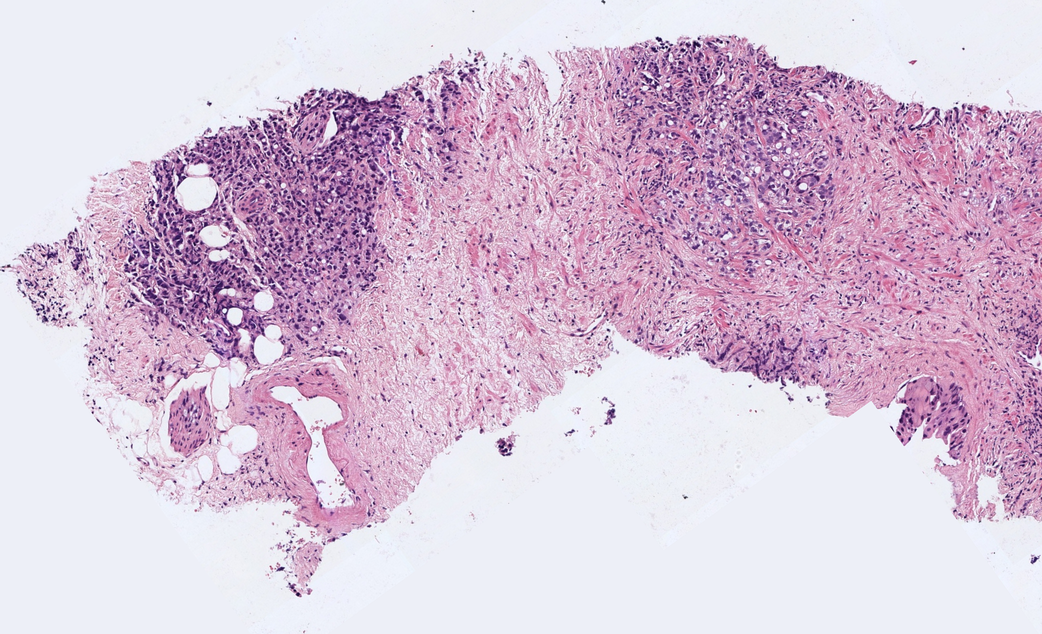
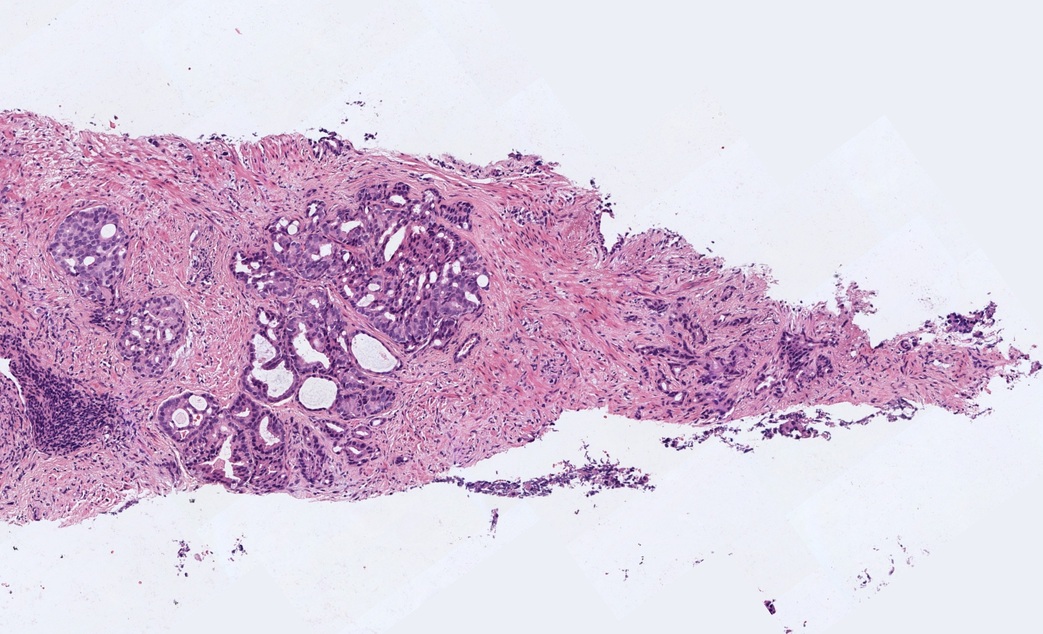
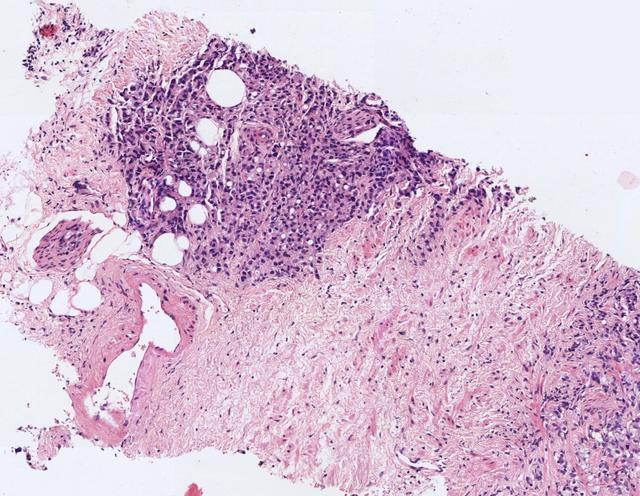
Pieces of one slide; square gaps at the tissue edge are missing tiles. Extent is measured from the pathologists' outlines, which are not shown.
Prostate needle biopsy, H&E, low power.
Adenocarcinoma of the prostate, Gleason score 4+5=9, grade group 5.
Carcinoma involves about 25% of the tissue.
Cribriform pattern 4 is present.